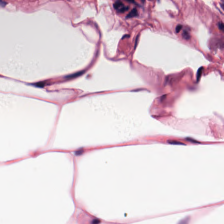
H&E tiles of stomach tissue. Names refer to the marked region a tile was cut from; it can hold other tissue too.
Tissue type: adipose tissue.
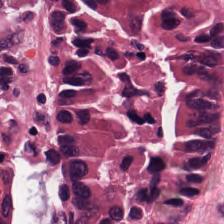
Tissue type: tumor epithelium.